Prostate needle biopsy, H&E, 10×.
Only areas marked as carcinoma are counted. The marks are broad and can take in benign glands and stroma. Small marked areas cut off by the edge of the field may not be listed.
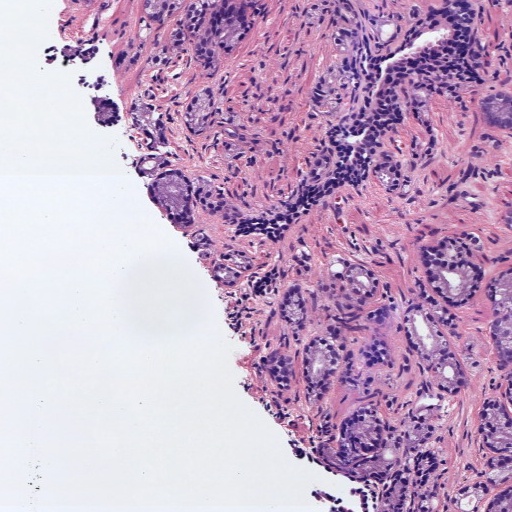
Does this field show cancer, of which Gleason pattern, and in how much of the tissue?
Yes: prostatic adenocarcinoma, Gleason pattern 3.
Pattern 3 in under 5% of the tissue.